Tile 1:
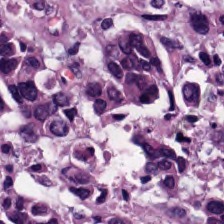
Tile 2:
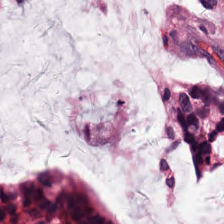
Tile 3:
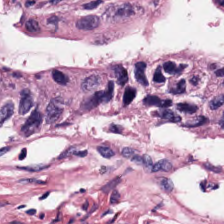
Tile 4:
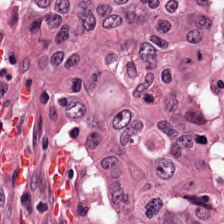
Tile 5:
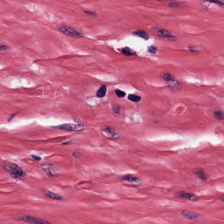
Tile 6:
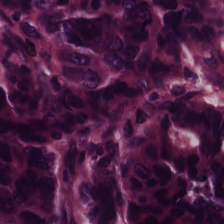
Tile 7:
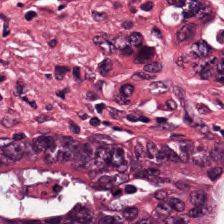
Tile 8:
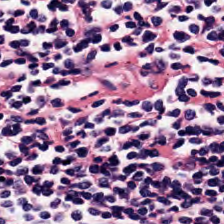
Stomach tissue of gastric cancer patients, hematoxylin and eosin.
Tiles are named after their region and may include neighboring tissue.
Tile 1: tumor epithelium.
Tile 2: mucus.
Tile 3: tumor epithelium.
Tile 4: tumor epithelium.
Tile 5: muscle.
Tile 6: tumor epithelium.
Tile 7: tumor epithelium.
Tile 8: lymphocyte aggregate.